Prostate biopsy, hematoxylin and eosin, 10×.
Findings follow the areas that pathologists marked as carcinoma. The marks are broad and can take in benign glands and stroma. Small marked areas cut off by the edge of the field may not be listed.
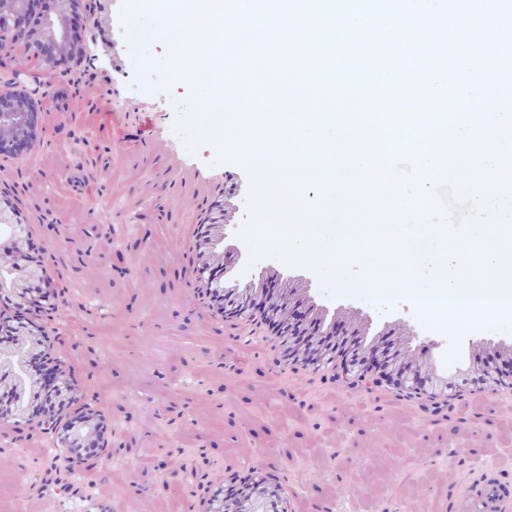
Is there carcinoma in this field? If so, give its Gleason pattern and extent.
Yes: prostatic adenocarcinoma, Gleason pattern 3.
Pattern 3 in about 5% of the tissue.